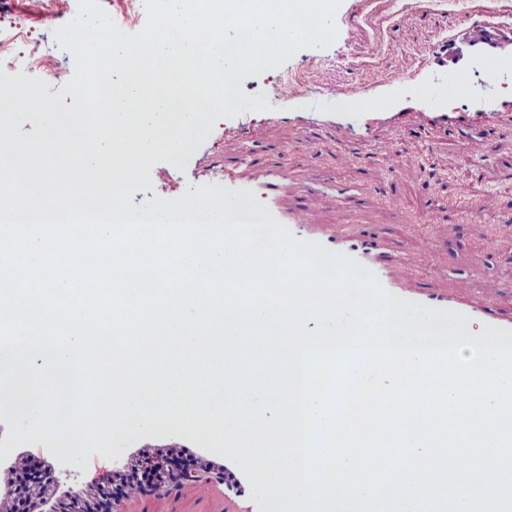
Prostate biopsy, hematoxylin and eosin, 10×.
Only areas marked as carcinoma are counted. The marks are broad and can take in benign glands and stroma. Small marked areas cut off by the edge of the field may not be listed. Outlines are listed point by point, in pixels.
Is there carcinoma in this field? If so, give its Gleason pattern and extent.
No carcinoma. Benign prostate.